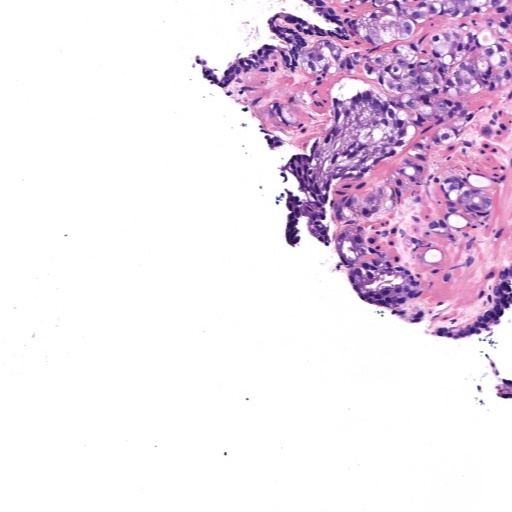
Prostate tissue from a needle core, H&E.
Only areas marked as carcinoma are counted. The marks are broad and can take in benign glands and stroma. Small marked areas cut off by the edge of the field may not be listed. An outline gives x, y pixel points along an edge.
Adenocarcinoma of the prostate, Gleason pattern 4 in about 35% of the tissue.
Cribriform pattern: absent.
Pattern 4:
304,44 296,61 298,69 378,84 414,111 424,133 387,169 363,183 361,226 355,228 363,231 362,226 387,219 429,185 440,188 470,217 496,214 497,203 486,189 442,170 439,159 463,137 463,127 474,118 473,99 511,81 511,0 373,0 356,24 366,48 332,38